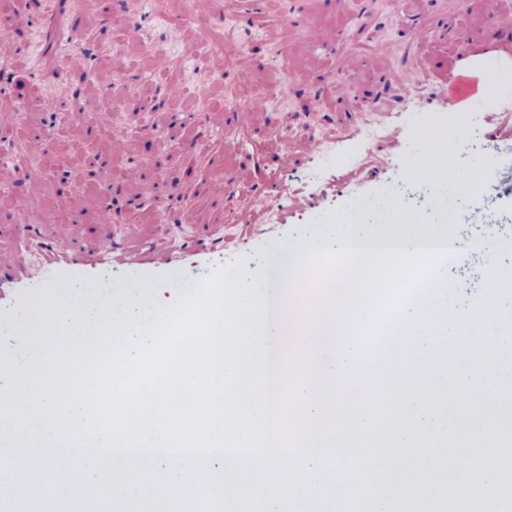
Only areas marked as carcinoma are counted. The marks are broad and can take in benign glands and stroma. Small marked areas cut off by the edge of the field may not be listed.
Prostate biopsy, hematoxylin and eosin, 10×.
No carcinoma. Benign prostate.